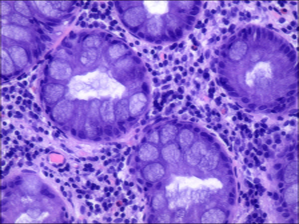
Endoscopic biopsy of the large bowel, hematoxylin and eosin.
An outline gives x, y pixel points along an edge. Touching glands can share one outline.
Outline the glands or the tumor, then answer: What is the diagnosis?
Glands:
75,0 0,0 0,81 22,73 46,53 50,41 70,23
0,184 0,223 70,223 63,201 34,171 22,170 12,181
74,30 48,61 40,99 67,135 104,143 135,127 147,112 148,71 117,36 95,28
113,0 122,23 156,43 185,36 198,19 198,0
147,125 138,144 147,199 143,223 229,223 235,182 219,141 191,122
242,29 220,48 217,83 246,111 278,112 298,98 295,48 268,28
Benign colorectal glands without dysplasia.